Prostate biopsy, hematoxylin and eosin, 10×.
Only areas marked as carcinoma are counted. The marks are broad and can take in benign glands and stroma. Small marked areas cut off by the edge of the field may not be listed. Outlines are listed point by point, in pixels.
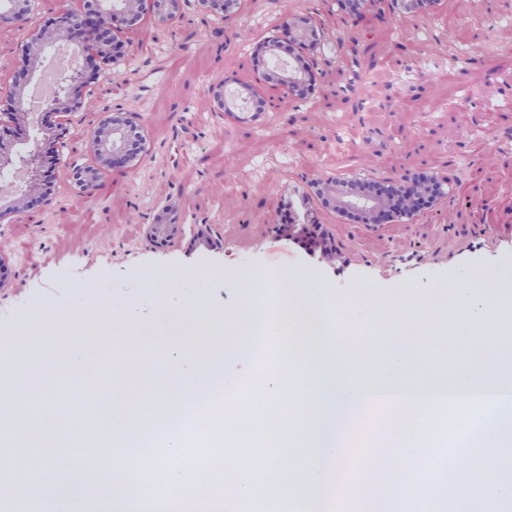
Adenocarcinoma, Gleason pattern 3 in about 50% of the tissue.
Pattern 3:
0,34 13,38 0,69 0,292 14,278 2,249 6,236 39,217 56,196 77,209 107,206 113,184 127,183 197,127 212,131 175,162 133,226 129,249 138,258 175,253 197,183 236,146 247,146 265,169 274,208 271,231 277,249 287,254 323,251 332,215 361,235 401,244 448,222 467,201 461,161 432,155 414,164 334,164 289,144 266,111 310,97 319,62 351,35 392,17 431,19 446,0 295,0 255,36 241,32 244,11 255,0 178,0 185,19 223,28 220,49 195,94 161,112 124,120 121,110 156,23 156,0 4,0